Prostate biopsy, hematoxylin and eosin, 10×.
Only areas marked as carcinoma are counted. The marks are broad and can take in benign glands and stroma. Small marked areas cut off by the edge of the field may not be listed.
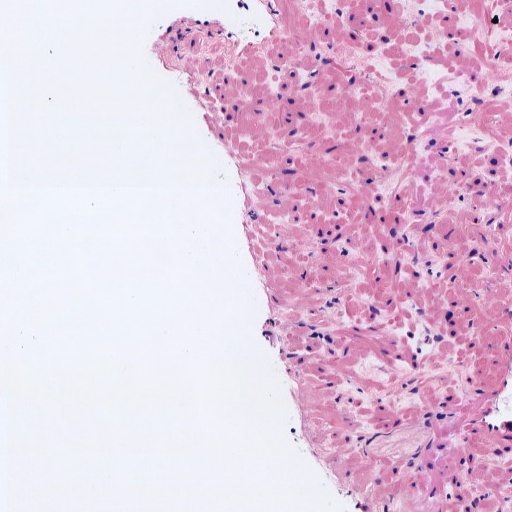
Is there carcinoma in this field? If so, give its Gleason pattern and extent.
No carcinoma. Benign prostate.